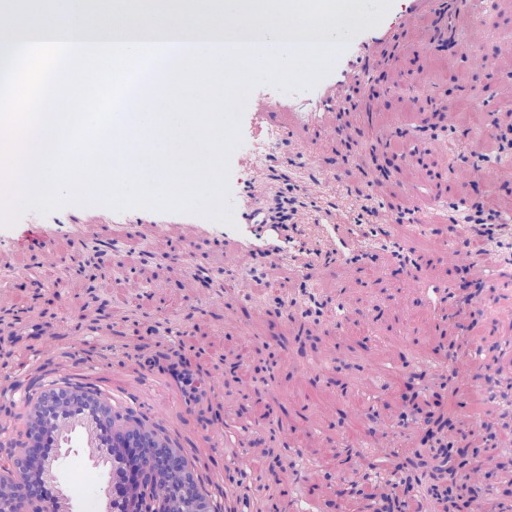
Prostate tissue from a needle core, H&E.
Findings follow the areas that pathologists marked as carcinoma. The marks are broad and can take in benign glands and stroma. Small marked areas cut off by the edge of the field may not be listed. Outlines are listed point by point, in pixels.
No carcinoma. Benign prostate.